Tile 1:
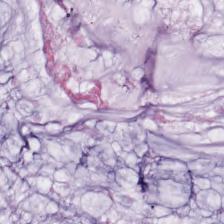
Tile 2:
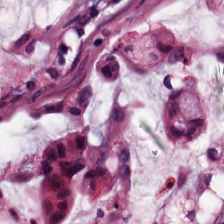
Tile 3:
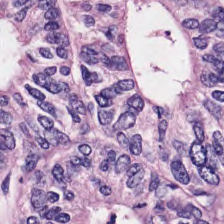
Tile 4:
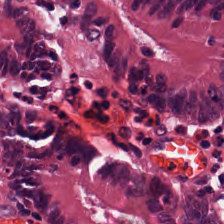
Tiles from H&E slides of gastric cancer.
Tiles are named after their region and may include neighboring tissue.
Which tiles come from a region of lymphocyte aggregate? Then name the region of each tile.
None of them.
Tile 1: mucin.
Tile 2: tumor epithelium.
Tile 3: tumor epithelium.
Tile 4: tumor epithelium.